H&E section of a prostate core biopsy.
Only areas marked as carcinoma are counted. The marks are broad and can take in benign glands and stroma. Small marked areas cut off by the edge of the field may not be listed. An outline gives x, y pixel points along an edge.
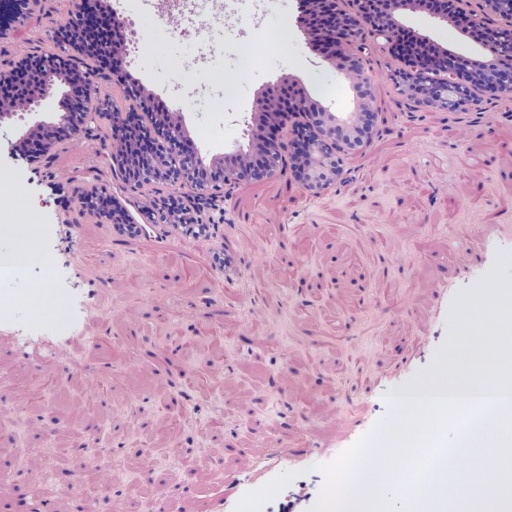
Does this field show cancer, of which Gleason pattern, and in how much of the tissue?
Benign prostatic tissue; no carcinoma.